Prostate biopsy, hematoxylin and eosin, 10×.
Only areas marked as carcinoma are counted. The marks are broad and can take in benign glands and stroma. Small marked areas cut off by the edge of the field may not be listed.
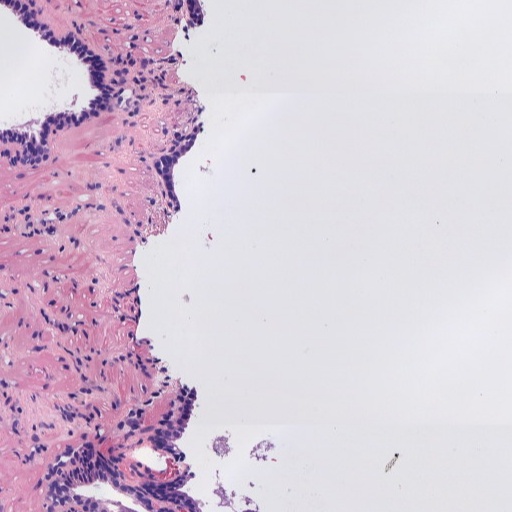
Benign prostatic tissue; no carcinoma.